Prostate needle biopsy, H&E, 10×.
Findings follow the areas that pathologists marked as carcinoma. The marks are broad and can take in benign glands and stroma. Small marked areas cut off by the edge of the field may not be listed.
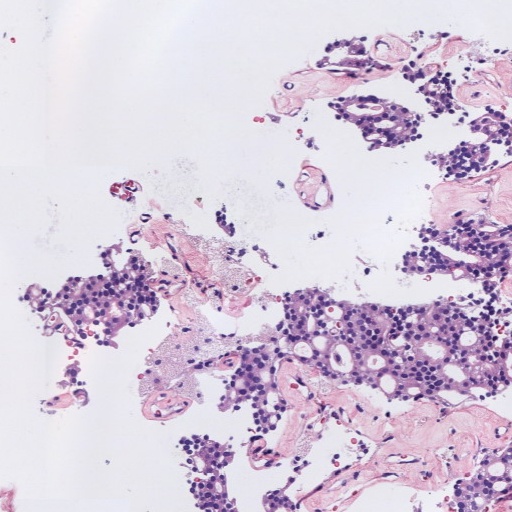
Prostatic adenocarcinoma, Gleason pattern 4 in about 60% of the tissue.
There is a cribriform component.